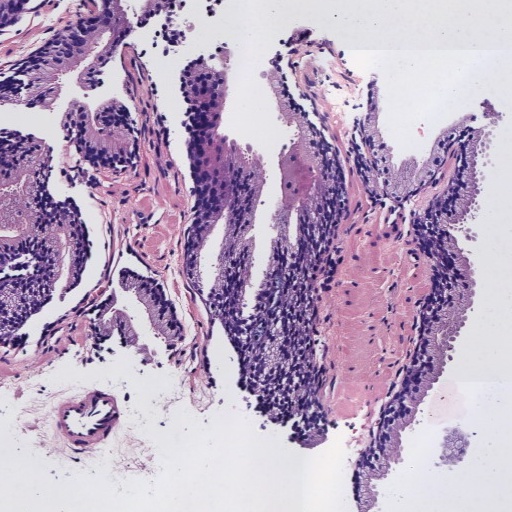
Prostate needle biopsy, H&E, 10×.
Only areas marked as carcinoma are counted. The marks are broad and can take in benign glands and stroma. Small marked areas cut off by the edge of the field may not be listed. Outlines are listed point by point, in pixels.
Benign prostatic tissue; no carcinoma.